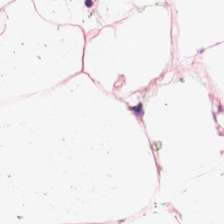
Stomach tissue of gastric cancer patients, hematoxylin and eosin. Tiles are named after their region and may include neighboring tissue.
Region of adipose tissue.
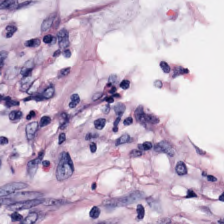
Region of stroma.